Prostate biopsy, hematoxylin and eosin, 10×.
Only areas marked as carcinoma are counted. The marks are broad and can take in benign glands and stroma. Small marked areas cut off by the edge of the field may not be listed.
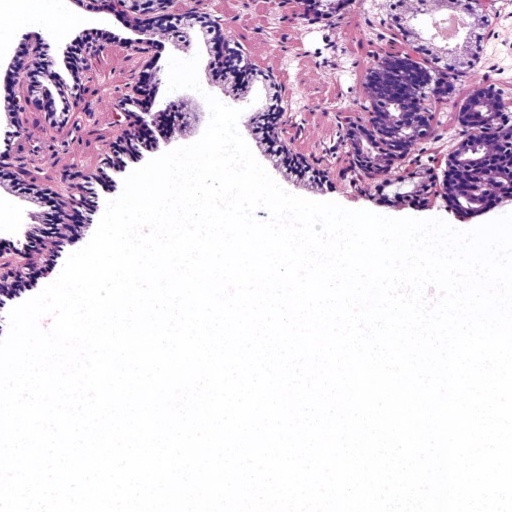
Diagnosis: adenocarcinoma of the prostate
Gleason pattern 4: about 20% of the tissue
Gleason pattern 3: about 5% of the tissue
Cribriform glands are present.